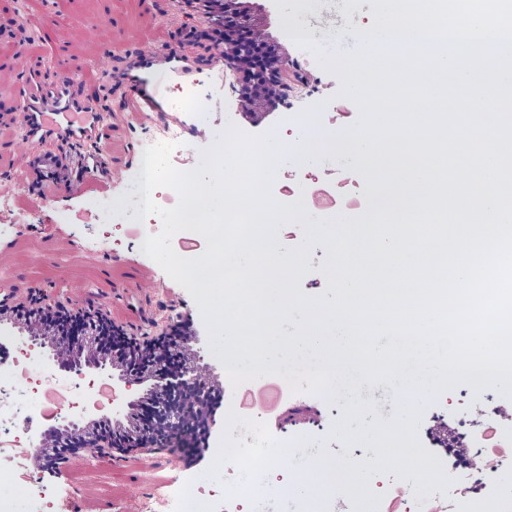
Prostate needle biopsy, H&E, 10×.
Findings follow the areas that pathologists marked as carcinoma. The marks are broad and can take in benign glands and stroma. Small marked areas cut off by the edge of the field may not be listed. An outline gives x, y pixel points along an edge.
Benign prostatic tissue; no carcinoma.